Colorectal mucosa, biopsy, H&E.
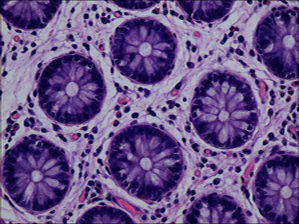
Findings: benign colorectal glands without dysplasia.